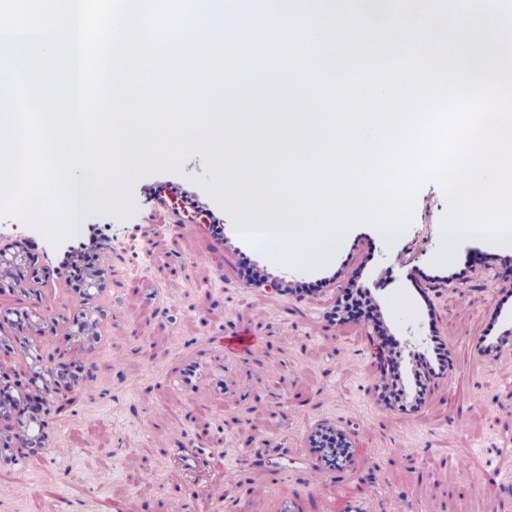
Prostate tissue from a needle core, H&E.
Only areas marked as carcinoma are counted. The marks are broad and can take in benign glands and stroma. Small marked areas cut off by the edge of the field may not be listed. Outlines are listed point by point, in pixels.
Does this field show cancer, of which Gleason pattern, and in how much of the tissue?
Yes: prostatic adenocarcinoma, Gleason pattern 4.
Pattern 4 in about 15% of the tissue.
Pattern 4:
(111, 248) (90, 252) (59, 287) (29, 250) (0, 241) (0, 469) (11, 476) (44, 464) (52, 423) (103, 382) (112, 328) (137, 311) (134, 291) (111, 280)